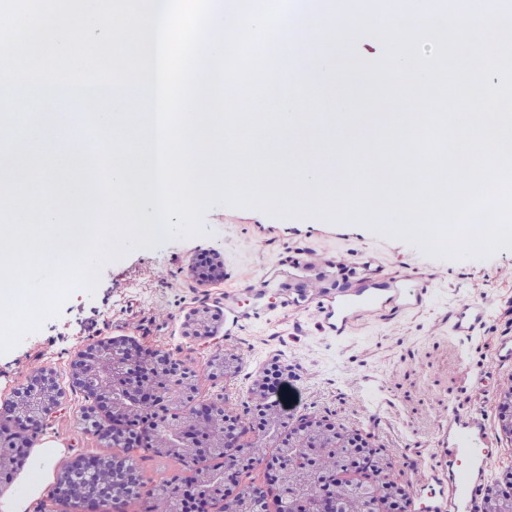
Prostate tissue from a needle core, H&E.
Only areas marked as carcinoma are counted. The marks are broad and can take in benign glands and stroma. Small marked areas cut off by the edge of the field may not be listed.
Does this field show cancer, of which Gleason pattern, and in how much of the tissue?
Yes: adenocarcinoma of the prostate, Gleason pattern 4.
Pattern 4 in about 55% of the tissue.